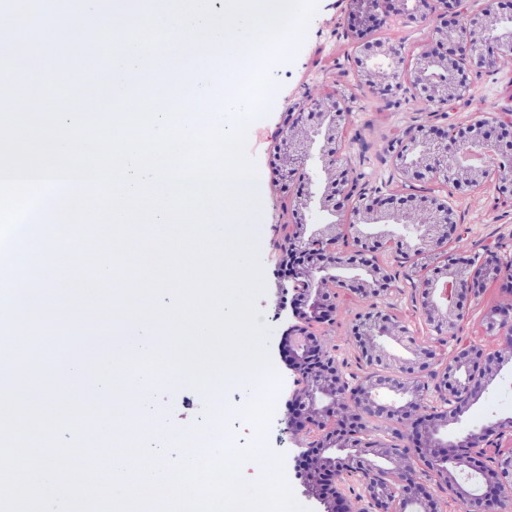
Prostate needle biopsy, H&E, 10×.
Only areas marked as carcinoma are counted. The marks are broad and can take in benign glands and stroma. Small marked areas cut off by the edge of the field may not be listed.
Adenocarcinoma, Gleason pattern 3 in nearly all of the tissue.